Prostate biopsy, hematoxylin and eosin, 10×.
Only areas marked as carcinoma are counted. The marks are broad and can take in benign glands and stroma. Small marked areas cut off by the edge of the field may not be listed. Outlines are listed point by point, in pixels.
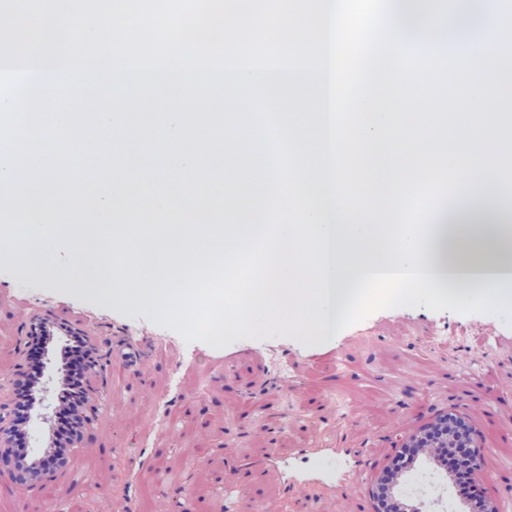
Benign prostatic tissue; no carcinoma.